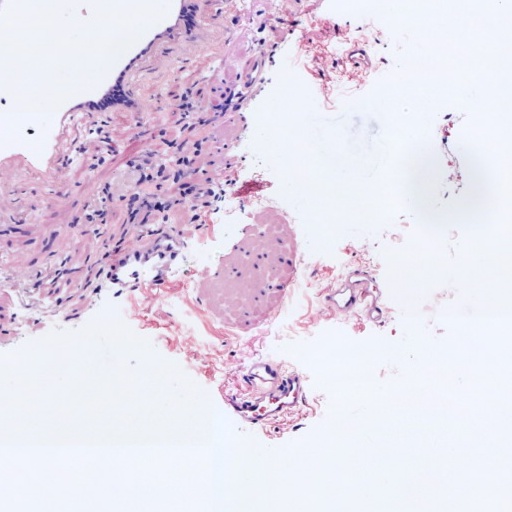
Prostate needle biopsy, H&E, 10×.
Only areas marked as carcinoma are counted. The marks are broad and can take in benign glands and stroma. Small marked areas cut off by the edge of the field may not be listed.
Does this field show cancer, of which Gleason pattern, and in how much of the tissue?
Benign prostatic tissue; no carcinoma.